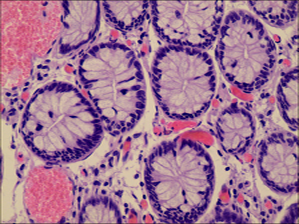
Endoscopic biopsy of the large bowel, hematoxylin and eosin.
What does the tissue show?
Benign colorectal glands without dysplasia.